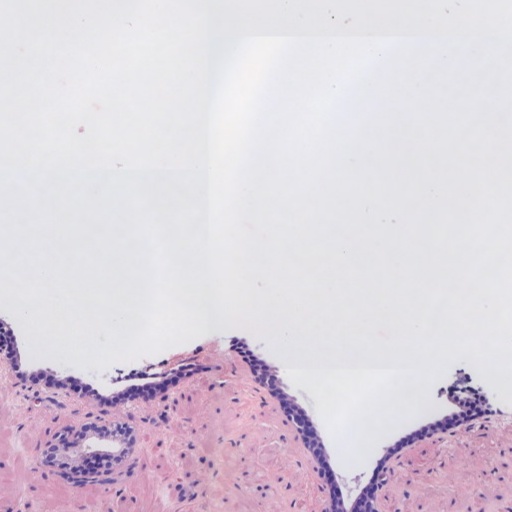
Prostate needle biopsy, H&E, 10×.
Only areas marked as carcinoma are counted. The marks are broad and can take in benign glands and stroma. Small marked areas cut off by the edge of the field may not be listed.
No carcinoma. Benign prostate.